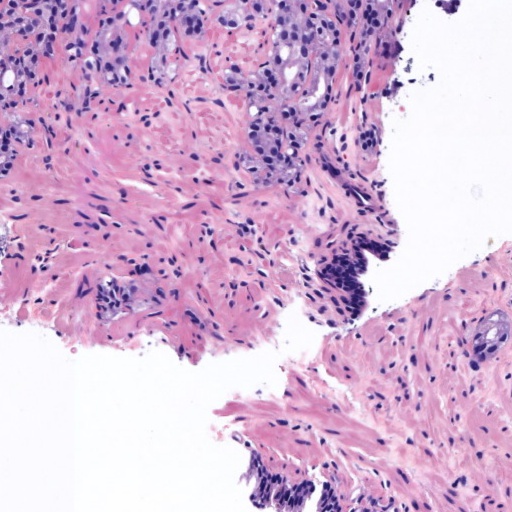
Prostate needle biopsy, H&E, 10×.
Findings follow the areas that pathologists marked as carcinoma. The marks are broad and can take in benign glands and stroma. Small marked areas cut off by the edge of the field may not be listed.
Diagnosis: prostatic adenocarcinoma
Gleason pattern 4: about 30% of the tissue